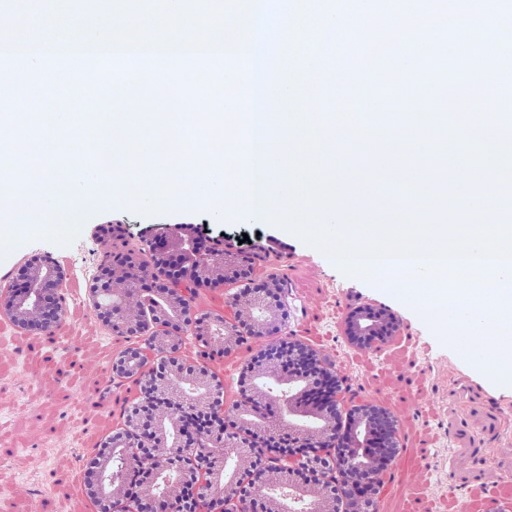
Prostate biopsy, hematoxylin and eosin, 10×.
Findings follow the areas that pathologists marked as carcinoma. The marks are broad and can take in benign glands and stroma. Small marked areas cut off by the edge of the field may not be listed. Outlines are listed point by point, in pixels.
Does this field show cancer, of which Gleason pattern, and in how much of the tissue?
Yes: adenocarcinoma, Gleason pattern 3.
Pattern 3 in about 80% of the tissue.
Pattern 3:
(0, 269) (8, 344) (114, 367) (66, 421) (69, 511) (414, 511) (398, 309) (293, 242) (136, 219)